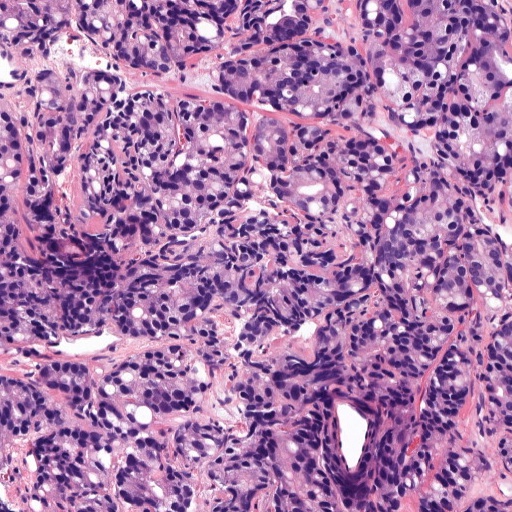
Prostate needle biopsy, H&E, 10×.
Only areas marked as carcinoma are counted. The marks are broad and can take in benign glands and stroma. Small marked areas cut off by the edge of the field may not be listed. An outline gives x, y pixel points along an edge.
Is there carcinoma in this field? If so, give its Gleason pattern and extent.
Yes: adenocarcinoma of the prostate, Gleason pattern 4.
Pattern 4 in about 65% of the tissue.
Pattern 4:
(511, 9) (503, 0) (355, 0) (364, 53) (325, 35) (222, 53) (221, 100) (129, 88) (103, 67) (68, 81) (45, 69) (25, 113) (0, 110) (0, 190) (15, 185) (41, 202) (61, 172) (79, 176) (108, 220) (108, 250) (131, 268) (104, 315) (125, 344) (238, 304) (250, 309) (233, 333) (246, 354) (371, 289) (383, 312) (407, 323) (466, 313) (475, 299) (495, 309) (511, 292) (511, 248) (443, 191) (422, 191) (395, 141) (377, 137) (392, 163) (350, 127) (384, 114) (494, 195) (504, 189)
(0, 44) (27, 45) (42, 59) (44, 44) (68, 16) (125, 68) (157, 79) (220, 47) (236, 0) (0, 0)
(342, 508) (330, 479) (323, 431) (320, 446) (314, 444) (316, 409) (304, 400) (301, 384) (286, 368) (244, 374) (231, 383) (233, 405) (247, 419) (244, 431) (235, 435) (214, 415) (185, 425) (181, 421) (231, 374) (223, 356) (222, 319) (209, 319) (184, 344) (165, 344) (111, 364) (97, 377) (96, 398) (85, 422) (44, 431) (17, 454) (28, 480) (21, 511) (47, 511) (51, 502) (61, 511) (116, 511) (111, 469) (123, 439) (144, 434) (171, 442) (175, 455) (204, 469) (218, 496) (201, 511)
(511, 319) (490, 334) (478, 362) (481, 398) (504, 433) (511, 433)